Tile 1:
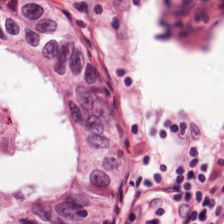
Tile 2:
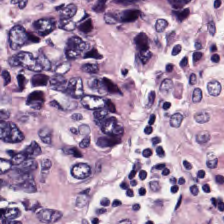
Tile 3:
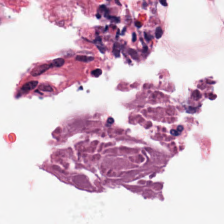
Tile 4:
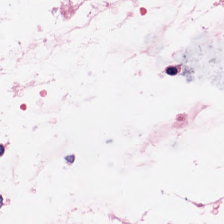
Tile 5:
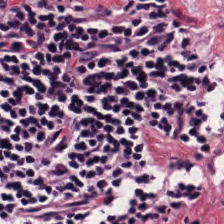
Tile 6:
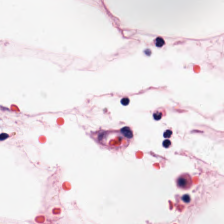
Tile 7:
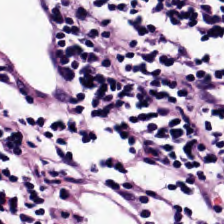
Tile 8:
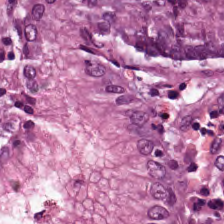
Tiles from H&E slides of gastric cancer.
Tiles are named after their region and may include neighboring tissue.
Tile 1: tumor epithelium.
Tile 2: tumor epithelium.
Tile 3: debris.
Tile 4: mucus.
Tile 5: lymphocyte aggregate.
Tile 6: adipose tissue.
Tile 7: lymphocyte aggregate.
Tile 8: normal mucosa.